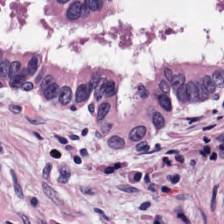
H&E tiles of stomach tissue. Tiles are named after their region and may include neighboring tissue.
Normal mucosa.
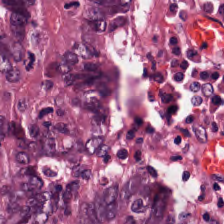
Tumor epithelium.
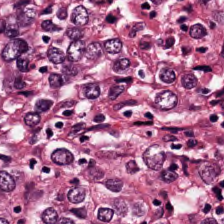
Tumor epithelium.
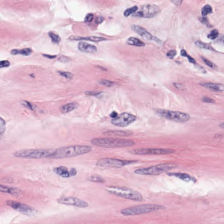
Muscle.